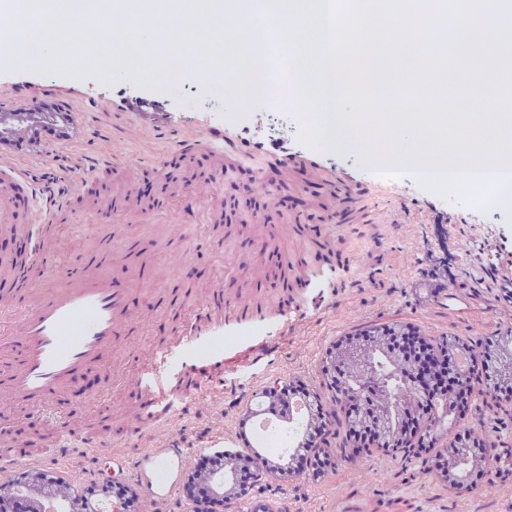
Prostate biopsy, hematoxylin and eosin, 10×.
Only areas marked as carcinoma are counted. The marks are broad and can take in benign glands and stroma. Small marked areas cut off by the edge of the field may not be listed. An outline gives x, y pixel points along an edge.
Prostatic adenocarcinoma, Gleason pattern 4 in about 15% and pattern 3 in about 10% of the tissue.
No cribriform glands.
Pattern 4:
0,478 0,511 138,511 135,493 107,473 93,473 79,486 36,469
511,328 467,341 433,322 396,316 336,334 321,350 317,370 343,416 337,446 342,464 357,467 375,448 387,455 409,448 419,459 436,453 469,414 475,387 509,405
Pattern 3:
325,402 291,375 257,393 235,428 235,437 248,454 202,456 183,483 192,505 186,511 276,511 271,500 252,494 257,484 270,479 307,480 314,490 327,479 329,456 319,443 327,424
469,424 450,437 433,457 434,479 440,487 450,492 465,493 474,490 491,466 491,452 487,443